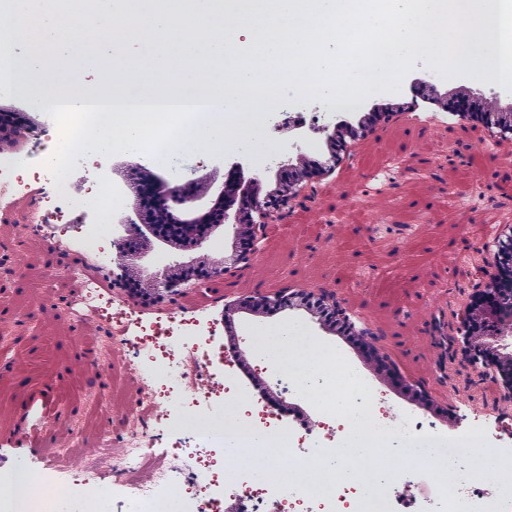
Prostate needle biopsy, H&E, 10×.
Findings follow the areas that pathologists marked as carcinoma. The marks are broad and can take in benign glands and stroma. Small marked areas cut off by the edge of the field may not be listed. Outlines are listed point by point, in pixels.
No carcinoma. Benign prostate.